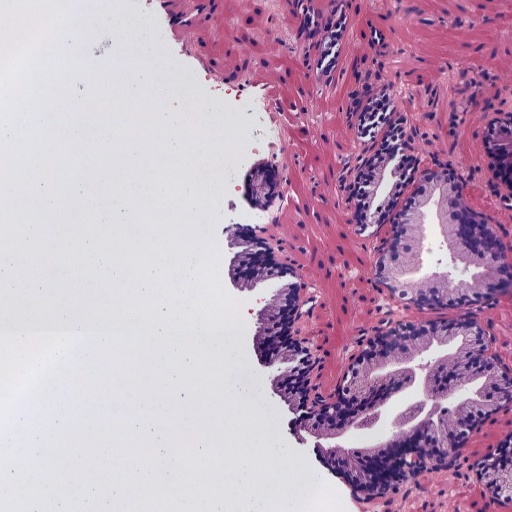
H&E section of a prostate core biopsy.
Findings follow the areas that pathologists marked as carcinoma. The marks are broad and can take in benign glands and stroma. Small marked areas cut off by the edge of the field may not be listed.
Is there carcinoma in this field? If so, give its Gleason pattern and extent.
Benign prostatic tissue; no carcinoma.